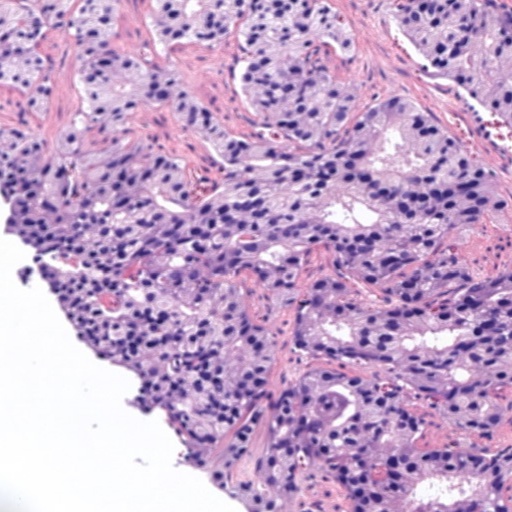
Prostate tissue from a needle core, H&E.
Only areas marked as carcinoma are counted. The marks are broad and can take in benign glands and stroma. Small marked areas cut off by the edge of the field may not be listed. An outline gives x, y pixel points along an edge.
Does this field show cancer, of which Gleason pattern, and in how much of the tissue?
Yes: adenocarcinoma of the prostate, Gleason pattern 4.
Pattern 4 in under 5% of the tissue.
No cribriform glands.
Pattern 4:
378,0 404,45 439,81 511,133 511,5 498,0